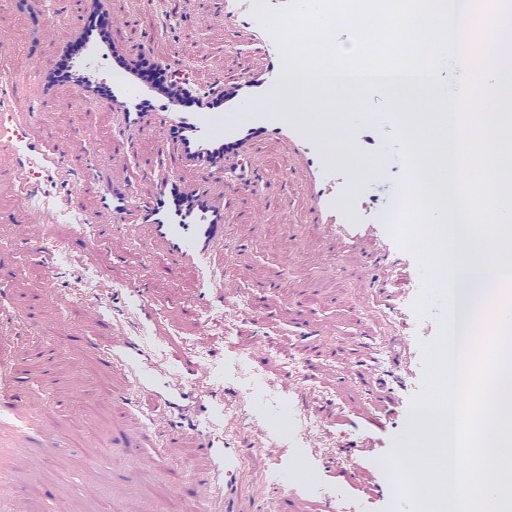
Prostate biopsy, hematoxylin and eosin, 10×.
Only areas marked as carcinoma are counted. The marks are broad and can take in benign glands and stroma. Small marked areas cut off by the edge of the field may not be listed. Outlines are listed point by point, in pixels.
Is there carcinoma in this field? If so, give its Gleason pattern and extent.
No carcinoma. Benign prostate.